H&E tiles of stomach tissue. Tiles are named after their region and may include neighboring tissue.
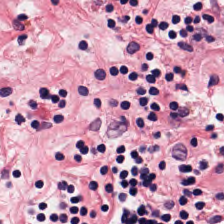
Lymphocyte aggregate.